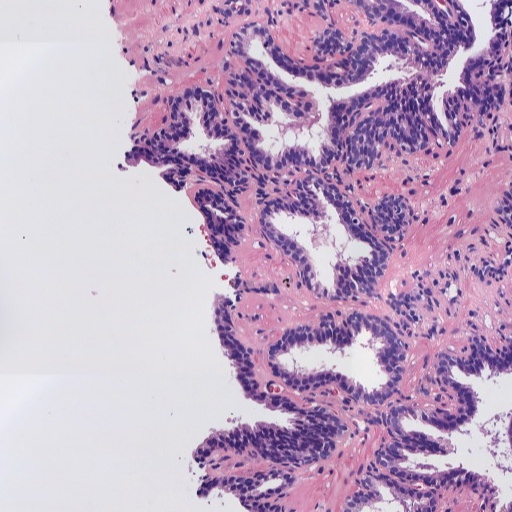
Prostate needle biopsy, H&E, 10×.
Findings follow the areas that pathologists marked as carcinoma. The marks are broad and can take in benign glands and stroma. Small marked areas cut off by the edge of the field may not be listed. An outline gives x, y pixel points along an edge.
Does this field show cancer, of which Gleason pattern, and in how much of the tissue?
No carcinoma. Benign prostate.